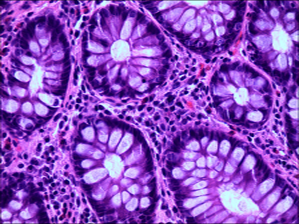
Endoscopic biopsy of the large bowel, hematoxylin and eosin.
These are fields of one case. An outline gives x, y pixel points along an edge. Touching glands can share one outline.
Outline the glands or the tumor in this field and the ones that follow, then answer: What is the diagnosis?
Crypts in the picture above:
(52, 15) (26, 19) (12, 42) (12, 66) (6, 76) (0, 72) (0, 137) (26, 140) (64, 97) (70, 47)
(0, 170) (0, 223) (48, 223) (43, 204) (47, 195) (41, 183) (26, 183) (22, 173)
(80, 124) (72, 145) (72, 163) (96, 216) (103, 223) (152, 223) (159, 196) (155, 167) (141, 132) (101, 113) (94, 123)
(95, 10) (82, 38) (86, 80) (101, 95) (132, 98) (162, 83) (171, 73) (173, 56) (153, 21) (123, 4)
(139, 0) (140, 5) (190, 52) (200, 54) (207, 61) (213, 54) (228, 49) (237, 37) (246, 2)
(167, 142) (163, 175) (183, 223) (298, 223) (298, 196) (244, 141) (194, 126)
(224, 59) (211, 78) (213, 105) (225, 120) (244, 128) (260, 129) (271, 105) (268, 81) (248, 64)
(251, 0) (246, 48) (286, 93) (287, 144) (298, 158) (298, 0)
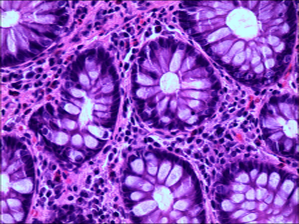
Crypts in the picture above:
(0, 0) (0, 67) (31, 59) (60, 38) (68, 18) (67, 0)
(0, 135) (0, 223) (24, 223) (35, 188) (31, 155) (22, 142)
(102, 46) (75, 52) (76, 59) (61, 67) (62, 100) (44, 104) (28, 121) (41, 136) (38, 148) (75, 172) (102, 148) (116, 121) (120, 79)
(128, 158) (121, 195) (132, 223) (205, 223) (199, 182) (186, 160) (151, 146) (143, 156)
(160, 37) (139, 49) (138, 63) (131, 70) (132, 100) (150, 127) (183, 131) (213, 113) (222, 89) (201, 52) (172, 37)
(182, 0) (174, 12) (181, 26) (233, 78) (250, 87) (281, 78) (296, 29) (292, 0)
(217, 174) (212, 206) (220, 223) (298, 223) (298, 176) (271, 163) (242, 159)
(271, 97) (259, 115) (262, 138) (274, 152) (298, 160) (298, 96)
Benign colorectal glands without dysplasia.